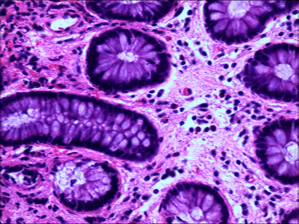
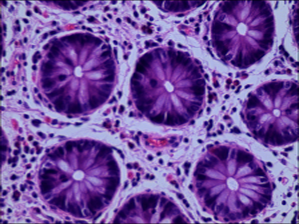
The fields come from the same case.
Endoscopic biopsy of the large bowel, hematoxylin and eosin.
Findings: bland colorectal crypts without dysplasia.